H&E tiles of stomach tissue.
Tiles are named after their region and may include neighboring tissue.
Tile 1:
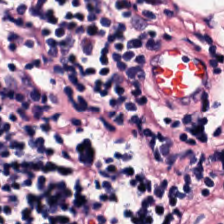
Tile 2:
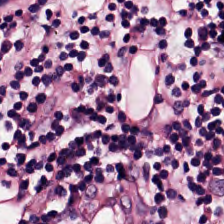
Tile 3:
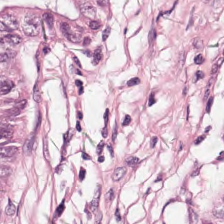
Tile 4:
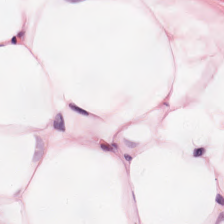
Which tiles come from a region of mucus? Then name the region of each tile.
None of them.
Tile 1: lymphocyte aggregate.
Tile 2: lymphocyte aggregate.
Tile 3: stroma.
Tile 4: adipose tissue.